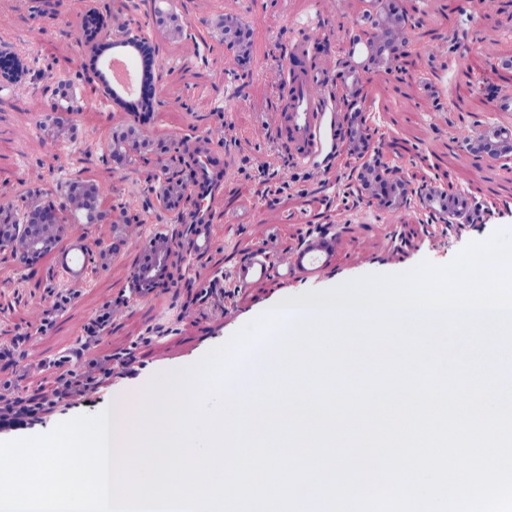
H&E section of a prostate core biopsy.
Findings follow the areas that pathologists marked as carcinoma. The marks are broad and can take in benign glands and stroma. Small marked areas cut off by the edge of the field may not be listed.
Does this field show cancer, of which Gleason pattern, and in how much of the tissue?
Yes: prostatic adenocarcinoma, Gleason pattern 4.
Pattern 4 in nearly all of the tissue.
No cribriform glands.